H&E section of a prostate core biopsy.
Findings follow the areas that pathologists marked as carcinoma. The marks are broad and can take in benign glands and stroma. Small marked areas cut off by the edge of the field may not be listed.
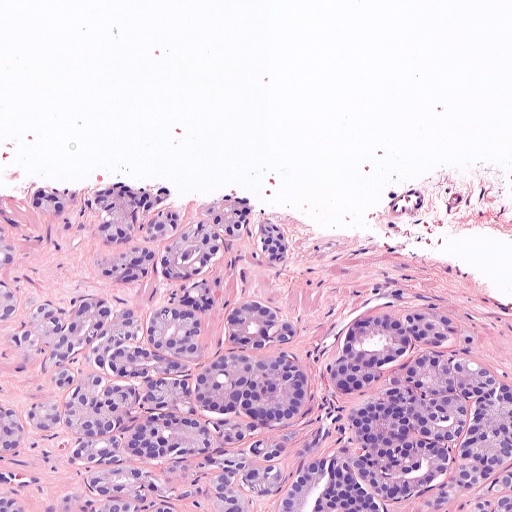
Diagnosis: adenocarcinoma
Gleason pattern 4: about 45% of the tissue
Cribriform pattern: absent.